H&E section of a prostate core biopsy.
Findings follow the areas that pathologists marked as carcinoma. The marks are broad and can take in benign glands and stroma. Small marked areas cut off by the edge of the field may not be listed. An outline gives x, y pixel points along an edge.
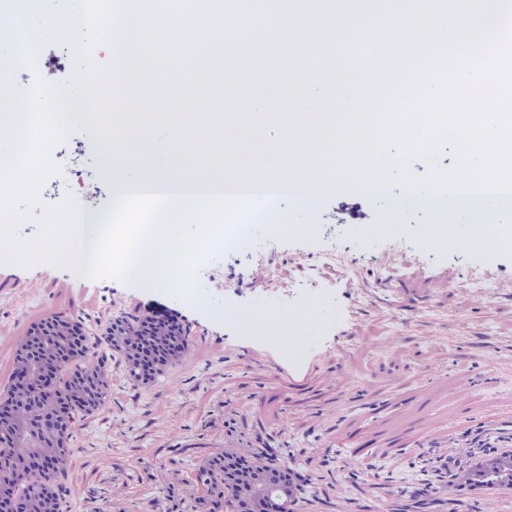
Diagnosis: prostatic adenocarcinoma
Gleason pattern 4: about 30% of the tissue
Gleason pattern 3: under 5% of the tissue
No cribriform glands.
Pattern 4:
(3, 363) (0, 511) (305, 511) (311, 475) (286, 457) (253, 455) (259, 447) (251, 430) (221, 409) (204, 412) (220, 436) (193, 448) (197, 486) (161, 483) (105, 506) (73, 495) (68, 468) (80, 427) (123, 395) (164, 384) (193, 348) (196, 331) (177, 307) (144, 296) (97, 315) (93, 328) (37, 315)
Pattern 3:
(511, 445) (468, 460) (459, 469) (455, 489) (457, 499) (466, 511) (511, 511)